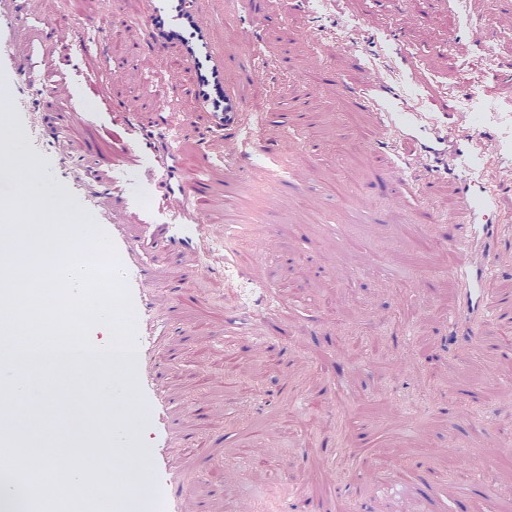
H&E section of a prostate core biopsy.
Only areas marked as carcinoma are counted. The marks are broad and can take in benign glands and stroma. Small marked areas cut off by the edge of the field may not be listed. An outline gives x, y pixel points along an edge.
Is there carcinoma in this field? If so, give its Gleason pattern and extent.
No carcinoma. Benign prostate.